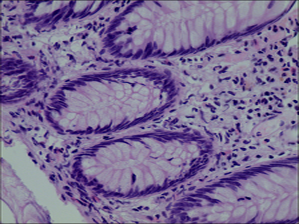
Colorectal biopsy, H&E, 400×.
Findings: bland colorectal crypts without dysplasia.